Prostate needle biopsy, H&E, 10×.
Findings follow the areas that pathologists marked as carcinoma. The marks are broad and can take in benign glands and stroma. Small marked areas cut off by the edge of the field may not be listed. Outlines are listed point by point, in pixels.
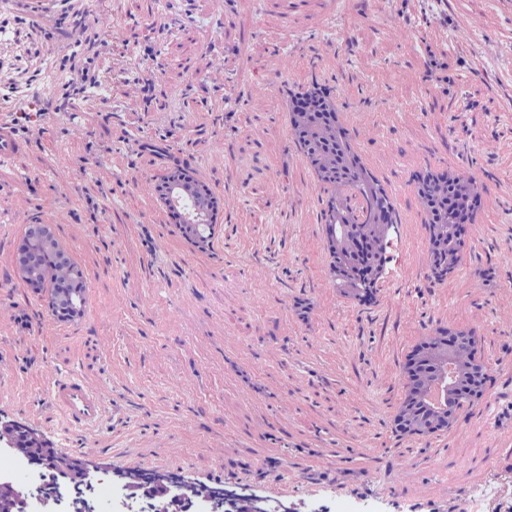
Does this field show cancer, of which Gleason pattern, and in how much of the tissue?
Yes: adenocarcinoma, Gleason pattern 4.
Pattern 4 in about 15% of the tissue.
No cribriform glands.
Pattern 4:
32,220 17,237 14,268 18,285 24,296 36,303 49,291 50,317 55,322 76,326 89,309 96,277 94,267 73,253 58,226 46,219
142,144 138,148 138,155 162,165 170,172 153,179 148,188 154,208 173,225 171,230 166,230 166,238 191,242 211,252 221,253 223,243 218,231 221,216 212,179 205,166 181,148
301,79 285,99 283,133 285,145 320,195 321,230 332,278 329,287 339,290 348,307 376,312 376,294 383,280 406,282 399,269 405,236 402,212 338,101 317,81
469,329 452,337 427,337 427,331 412,345 409,382 394,421 394,430 402,438 417,438 451,425 462,407 482,401 494,390 495,377 483,374 486,365 481,359 473,360 477,344
419,166 406,169 402,174 424,213 423,230 426,239 423,257 428,262 429,269 424,278 410,275 409,286 419,289 428,286 430,289 431,286 437,286 446,276 468,243 479,190 474,179 465,174 440,167